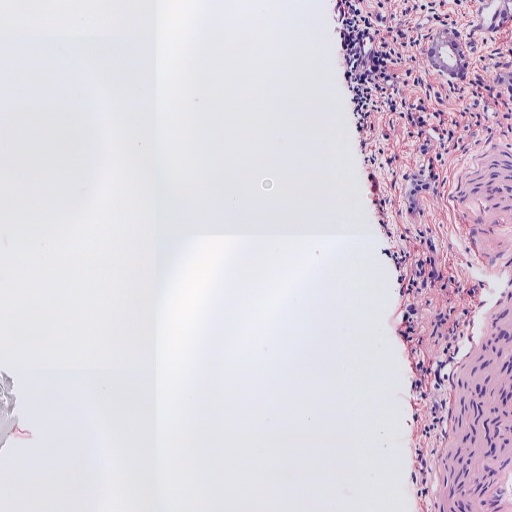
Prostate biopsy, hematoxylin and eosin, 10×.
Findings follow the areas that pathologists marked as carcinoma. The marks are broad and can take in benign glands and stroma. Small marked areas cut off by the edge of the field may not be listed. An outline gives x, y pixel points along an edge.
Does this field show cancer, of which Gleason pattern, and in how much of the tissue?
Yes: prostatic adenocarcinoma, Gleason pattern 3.
Pattern 3 in about 10% of the tissue.
Pattern 3:
442,137 435,144 429,143 426,139 422,140 416,153 416,160 421,166 414,173 406,170 401,177 400,185 403,190 405,210 415,212 418,222 428,221 422,198 438,199 443,188 443,170 440,166 446,158 440,151 446,141
511,0 493,0 482,5 465,36 458,33 454,24 446,23 439,26 429,39 426,51 429,66 445,79 459,84 463,92 464,101 457,112 461,118 483,109 482,96 471,87 473,53 479,48 481,35 496,36 511,21